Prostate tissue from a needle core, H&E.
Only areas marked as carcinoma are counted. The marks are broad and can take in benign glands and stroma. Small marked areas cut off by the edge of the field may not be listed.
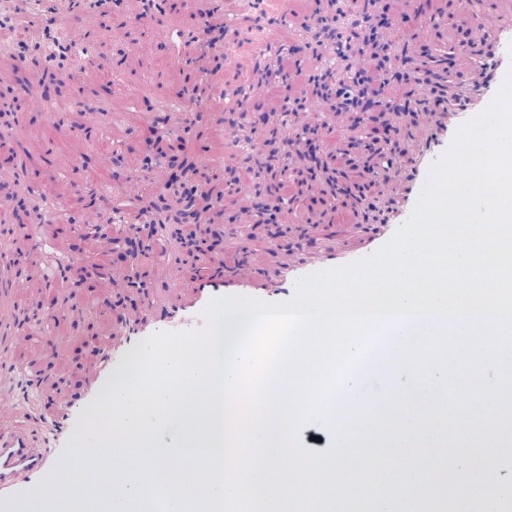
No carcinoma. Benign prostate.